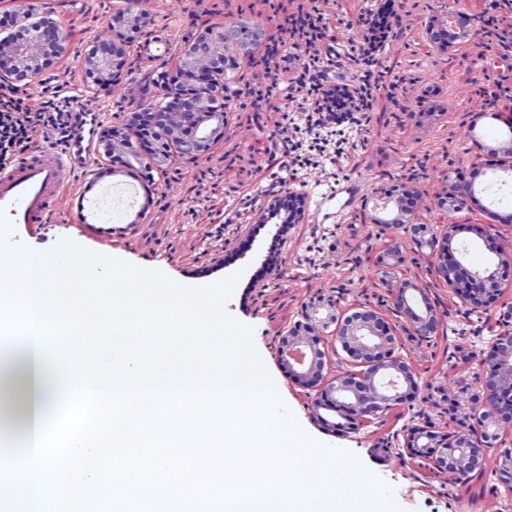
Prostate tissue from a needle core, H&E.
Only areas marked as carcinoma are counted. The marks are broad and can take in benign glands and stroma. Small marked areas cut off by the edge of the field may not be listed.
Adenocarcinoma of the prostate, Gleason pattern 3 in about 35% and pattern 4 in about 10% of the tissue.